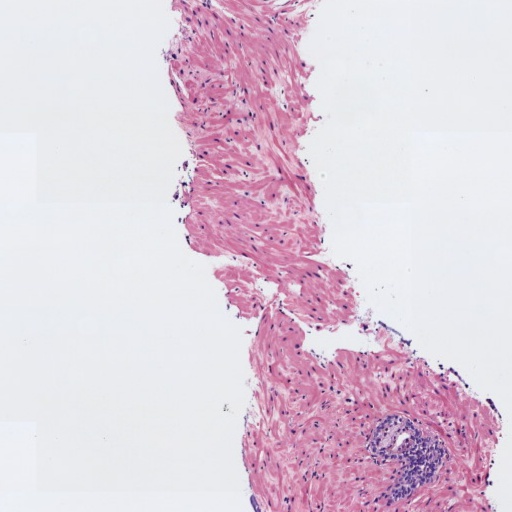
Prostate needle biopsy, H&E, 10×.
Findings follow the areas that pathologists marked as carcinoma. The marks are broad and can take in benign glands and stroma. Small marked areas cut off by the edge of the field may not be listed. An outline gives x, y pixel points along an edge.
No carcinoma. Benign prostate.